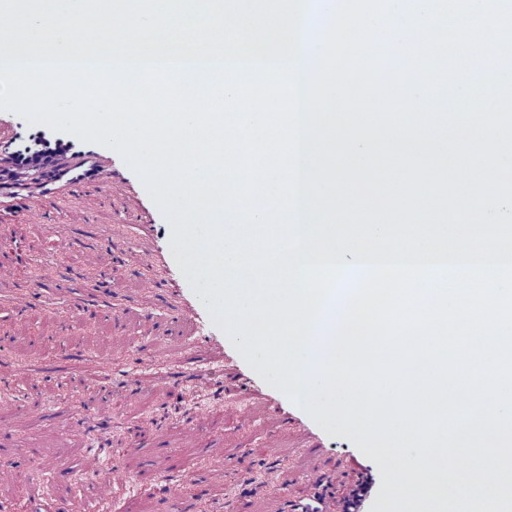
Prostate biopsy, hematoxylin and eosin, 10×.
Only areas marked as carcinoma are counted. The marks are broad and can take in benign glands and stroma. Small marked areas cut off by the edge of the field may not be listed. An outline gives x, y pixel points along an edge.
No carcinoma. Benign prostate.